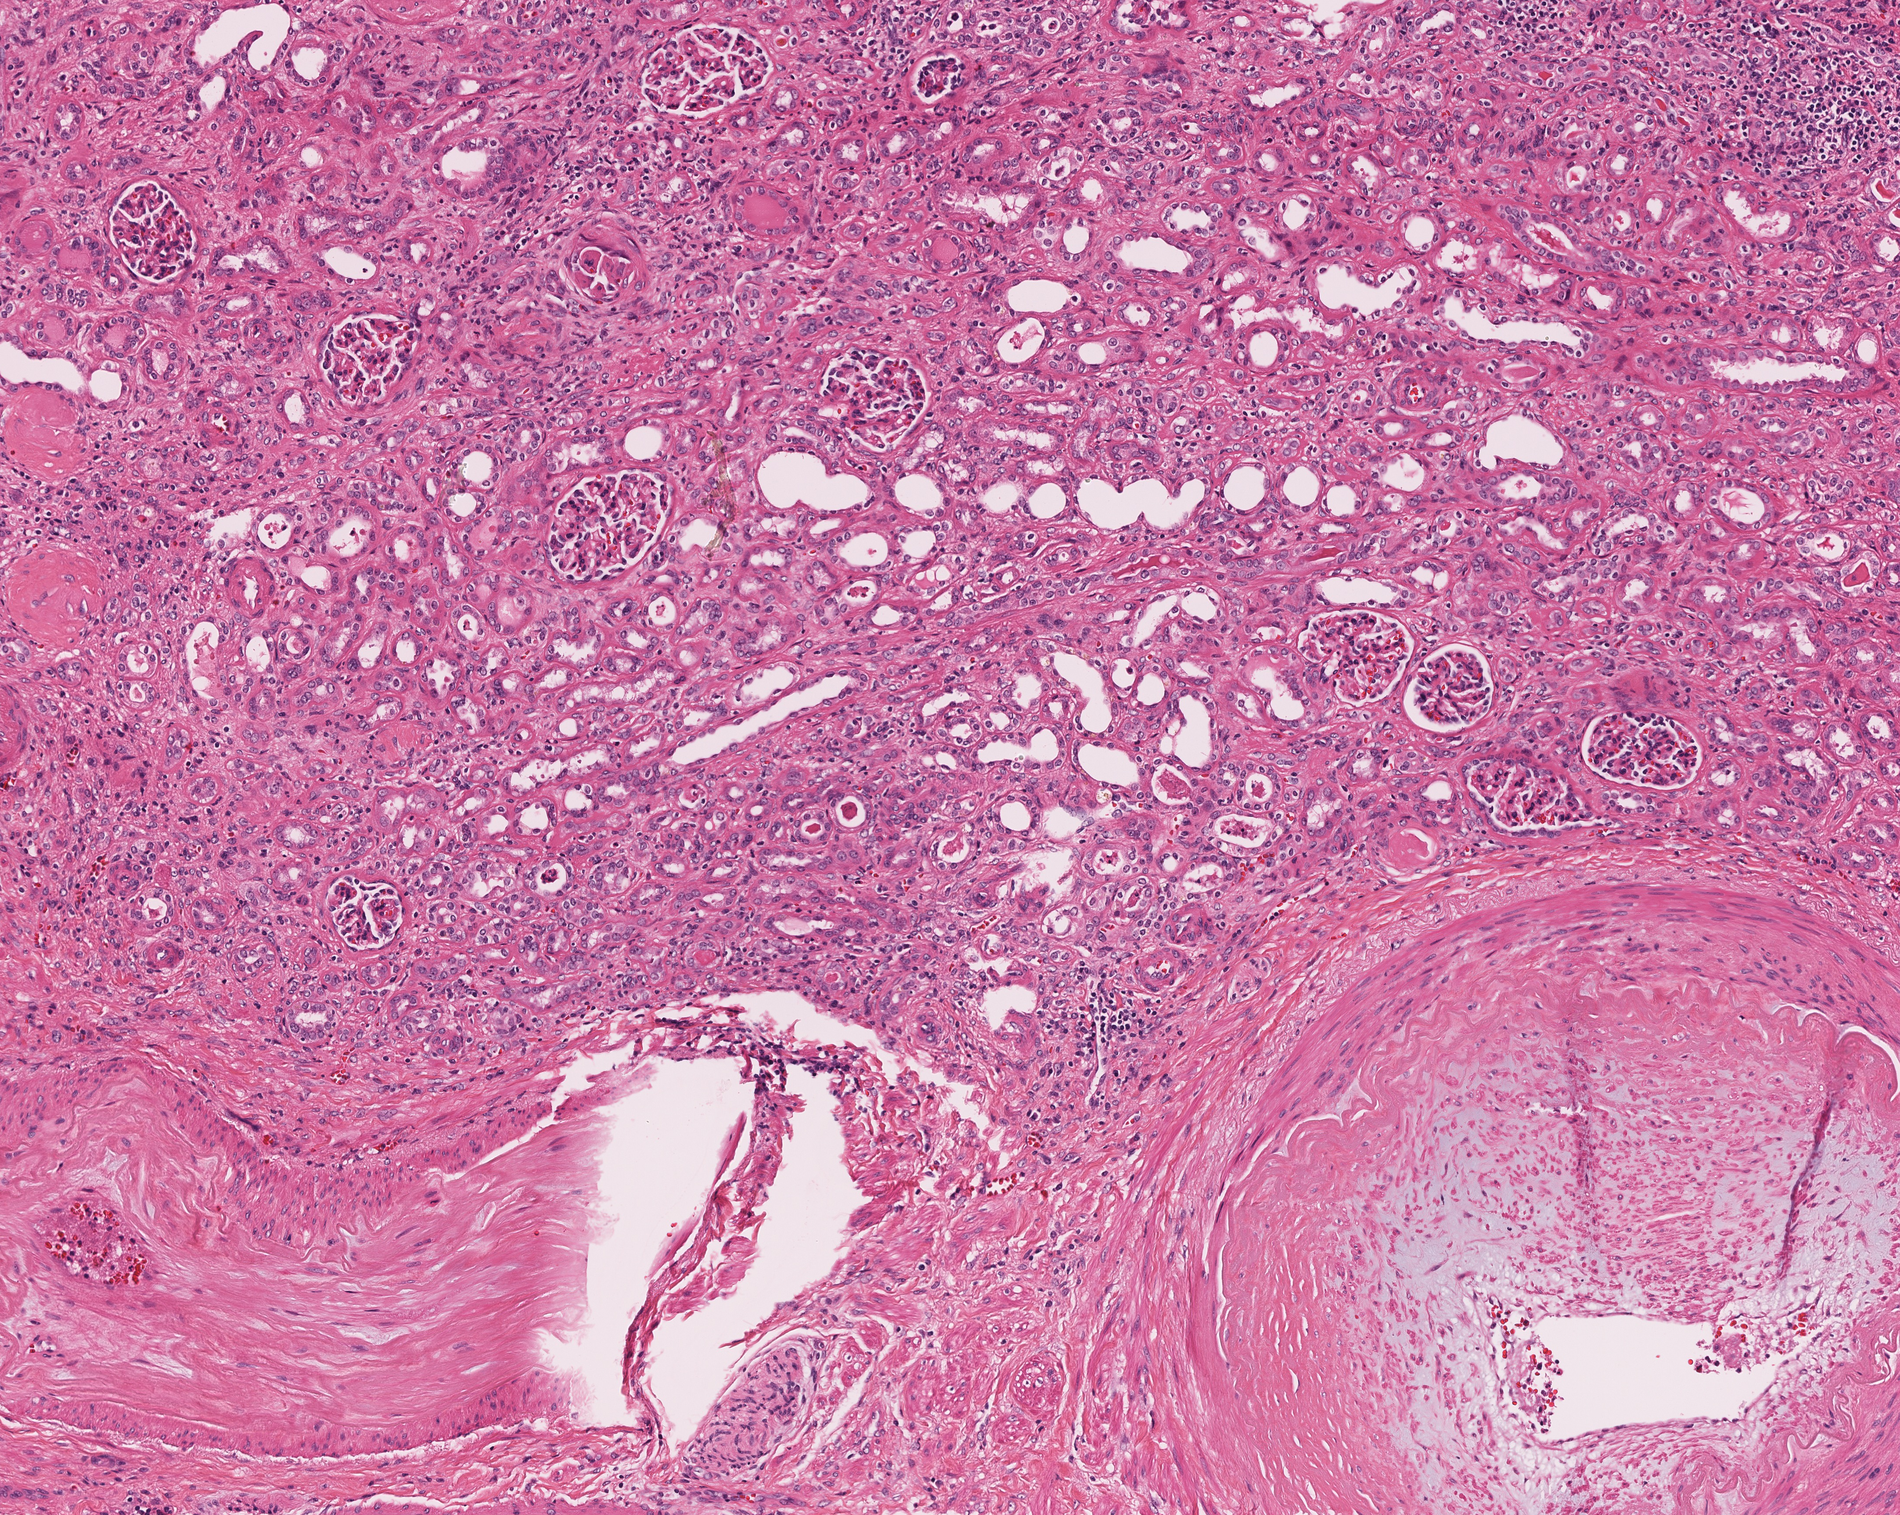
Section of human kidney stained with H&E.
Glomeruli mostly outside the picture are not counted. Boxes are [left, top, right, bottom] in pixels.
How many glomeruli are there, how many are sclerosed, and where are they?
13 glomeruli: 11 non-sclerosed and 2 sclerotic, so 15% are sclerotic.
Sclerotic:
- [0, 385, 93, 483] (cut by the edge)
- [0, 542, 111, 649] (cut by the edge)
Non-sclerosed:
- [44, 1197, 162, 1296]
- [104, 179, 201, 293]
- [312, 308, 420, 418]
- [320, 871, 410, 951]
- [540, 465, 680, 591]
- [632, 23, 775, 122]
- [815, 345, 932, 457]
- [1292, 611, 1418, 713]
- [1397, 639, 1500, 740]
- [1466, 750, 1610, 840]
- [1573, 709, 1703, 796]